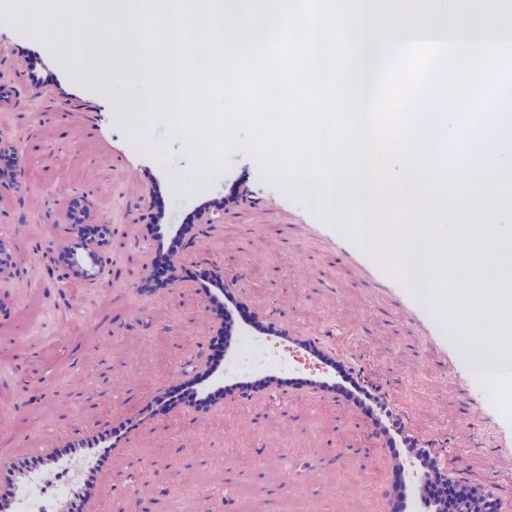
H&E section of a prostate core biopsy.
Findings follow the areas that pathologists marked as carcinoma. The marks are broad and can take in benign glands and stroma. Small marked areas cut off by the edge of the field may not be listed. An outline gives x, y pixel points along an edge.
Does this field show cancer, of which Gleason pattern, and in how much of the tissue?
Benign prostatic tissue; no carcinoma.